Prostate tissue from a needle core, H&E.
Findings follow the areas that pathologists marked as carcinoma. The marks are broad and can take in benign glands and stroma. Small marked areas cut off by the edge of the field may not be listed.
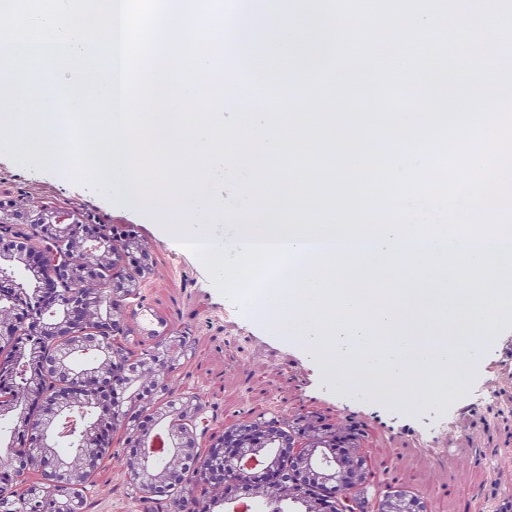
Prostatic adenocarcinoma, Gleason pattern 3 in about 70% of the tissue.